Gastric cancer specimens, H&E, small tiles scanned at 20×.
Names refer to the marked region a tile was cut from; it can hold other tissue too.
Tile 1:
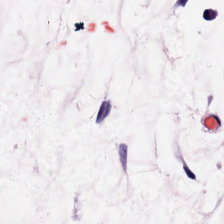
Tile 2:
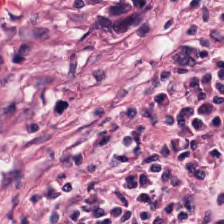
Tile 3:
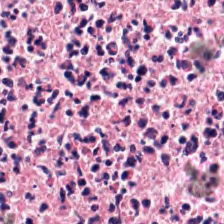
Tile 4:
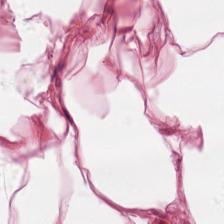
Tile 1: mucus.
Tile 2: stroma.
Tile 3: debris.
Tile 4: adipose tissue.